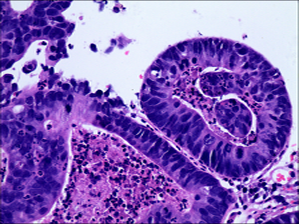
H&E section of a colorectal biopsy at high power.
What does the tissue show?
Adenocarcinoma.